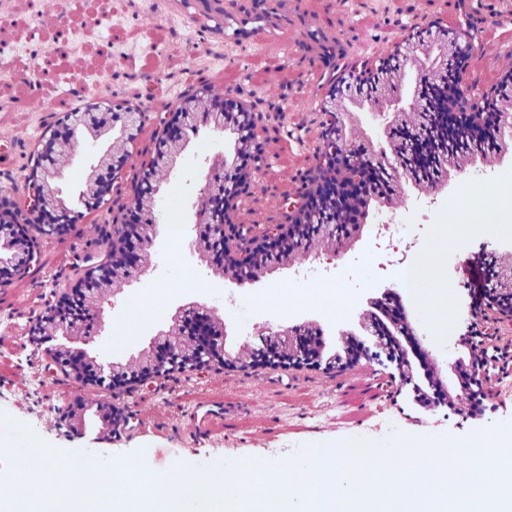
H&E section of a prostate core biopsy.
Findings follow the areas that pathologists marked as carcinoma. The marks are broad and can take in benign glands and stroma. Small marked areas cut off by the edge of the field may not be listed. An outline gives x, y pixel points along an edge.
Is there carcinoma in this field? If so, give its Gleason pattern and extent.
No carcinoma. Benign prostate.